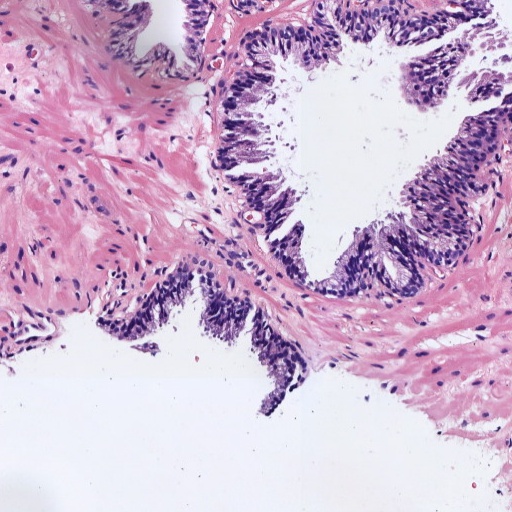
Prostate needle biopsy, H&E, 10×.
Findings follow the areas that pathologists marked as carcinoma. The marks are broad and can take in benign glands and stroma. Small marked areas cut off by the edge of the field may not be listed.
No carcinoma. Benign prostate.